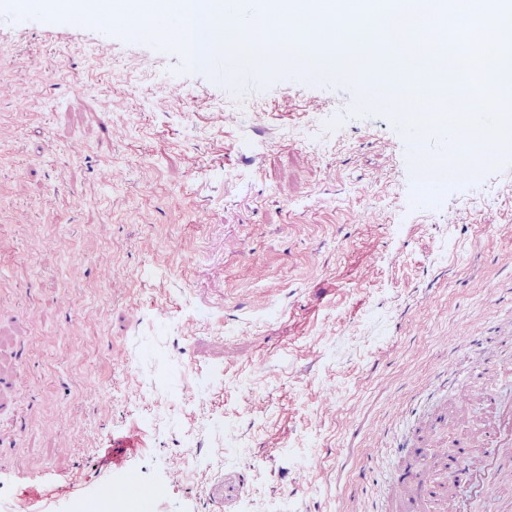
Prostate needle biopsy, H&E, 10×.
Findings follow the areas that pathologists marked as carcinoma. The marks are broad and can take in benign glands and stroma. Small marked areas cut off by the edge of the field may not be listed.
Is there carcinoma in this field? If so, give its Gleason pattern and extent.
Benign prostatic tissue; no carcinoma.